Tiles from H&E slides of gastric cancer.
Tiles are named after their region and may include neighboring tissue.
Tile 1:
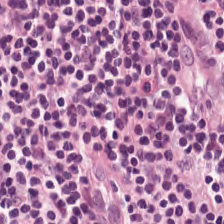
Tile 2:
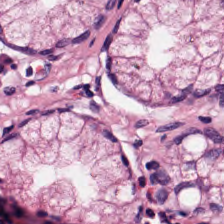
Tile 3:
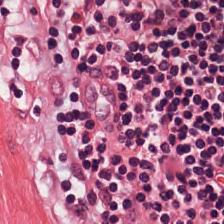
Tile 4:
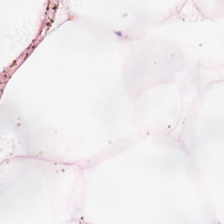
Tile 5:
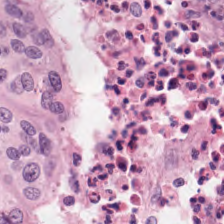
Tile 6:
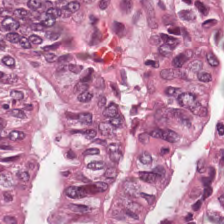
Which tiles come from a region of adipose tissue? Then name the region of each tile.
Tile 4.
Tile 1: lymphocyte aggregate.
Tile 2: normal mucosa.
Tile 3: lymphocyte aggregate.
Tile 4: adipose tissue.
Tile 5: debris.
Tile 6: tumor epithelium.